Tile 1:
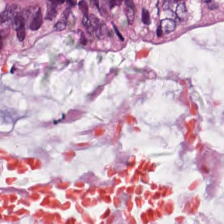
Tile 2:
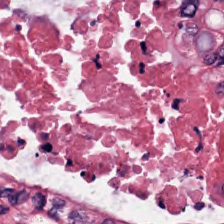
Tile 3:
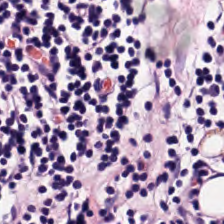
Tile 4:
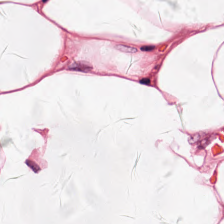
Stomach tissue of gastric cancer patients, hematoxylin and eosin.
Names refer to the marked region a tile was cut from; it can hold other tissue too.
Tile 1: mucin.
Tile 2: debris.
Tile 3: lymphocyte aggregate.
Tile 4: adipose tissue.